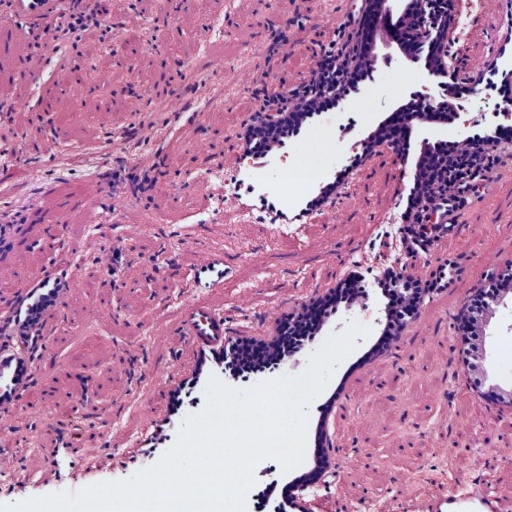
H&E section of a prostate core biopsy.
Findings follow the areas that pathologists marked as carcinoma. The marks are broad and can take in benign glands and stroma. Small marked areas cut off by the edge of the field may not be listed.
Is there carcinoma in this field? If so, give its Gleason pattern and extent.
No carcinoma. Benign prostate.